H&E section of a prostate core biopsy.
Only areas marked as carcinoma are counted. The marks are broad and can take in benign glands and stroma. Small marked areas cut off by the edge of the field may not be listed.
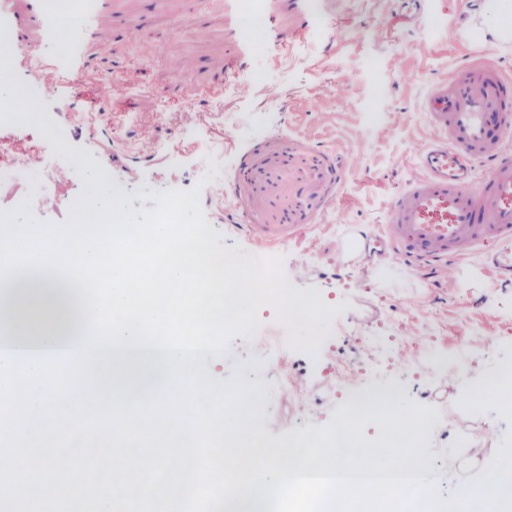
No carcinoma. Benign prostate.